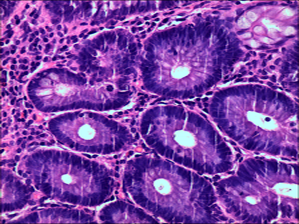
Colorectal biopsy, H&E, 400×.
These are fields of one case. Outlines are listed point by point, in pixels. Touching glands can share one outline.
Glands in the picture above:
(0, 169) (0, 212) (18, 210) (24, 205) (31, 190) (18, 177)
(96, 223) (87, 214) (60, 207) (39, 209) (9, 223)
(26, 162) (31, 180) (49, 198) (94, 205) (108, 193) (108, 171) (96, 161) (70, 152) (40, 150)
(140, 44) (127, 30) (104, 31) (85, 42) (76, 60) (78, 73) (62, 67) (36, 73) (28, 95) (42, 111) (117, 109) (131, 96) (125, 87) (135, 80) (133, 58)
(43, 0) (53, 23) (80, 17) (92, 25) (122, 19) (127, 14) (172, 9) (197, 0)
(47, 126) (61, 143) (73, 150) (108, 153) (126, 148) (131, 138) (125, 127) (88, 112) (62, 114) (51, 119)
(100, 216) (103, 223) (157, 223) (141, 209) (123, 201) (106, 205)
(127, 162) (123, 190) (167, 223) (225, 220) (206, 177) (156, 158) (134, 157)
(298, 0) (260, 0) (236, 17) (194, 17) (193, 25) (155, 32) (144, 43) (142, 88) (180, 99) (206, 91) (240, 58) (243, 46) (277, 48) (298, 36)
(143, 115) (142, 136) (160, 154) (202, 173) (230, 168) (230, 151) (206, 119) (179, 106) (155, 107)
(215, 92) (208, 110) (224, 134) (247, 149) (298, 159) (297, 102) (252, 84)
(217, 185) (220, 200) (240, 223) (298, 223) (298, 164) (248, 158) (239, 164) (235, 177)
(287, 48) (280, 61) (281, 75) (279, 81) (287, 91) (298, 96) (298, 43)
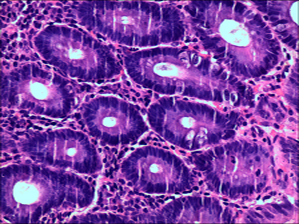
Glands in the picture above:
(0, 73) (0, 105) (63, 117) (71, 111) (70, 86) (59, 76) (44, 72) (36, 64) (21, 65) (7, 76)
(0, 168) (0, 212) (11, 223) (39, 223) (52, 208) (87, 206) (92, 200) (93, 188) (75, 174) (35, 165)
(19, 142) (25, 154) (38, 163) (68, 167) (88, 174) (101, 167) (93, 144) (79, 131) (47, 130) (37, 137)
(35, 36) (39, 51) (64, 76) (95, 81) (120, 70) (111, 49) (79, 28) (48, 26)
(234, 221) (230, 218) (227, 209) (223, 210) (215, 198) (187, 196) (174, 199) (161, 210) (153, 210) (149, 213) (132, 216) (86, 213) (74, 216) (66, 223) (234, 223)
(78, 5) (77, 12) (83, 24) (128, 45) (155, 45) (183, 36) (176, 10) (161, 8) (155, 3) (84, 0)
(81, 106) (81, 114) (91, 134) (110, 145) (134, 143) (147, 130) (137, 110) (122, 99) (92, 98)
(122, 163) (123, 175) (137, 191) (164, 193) (187, 190) (192, 186) (188, 168) (166, 149) (144, 146)
(122, 53) (129, 75) (144, 87) (161, 93) (252, 105) (249, 87) (194, 51) (158, 47)
(148, 110) (149, 122) (161, 137) (191, 150) (232, 137) (240, 123) (233, 112) (222, 114) (206, 104) (159, 98)
(189, 0) (185, 9) (205, 50) (256, 80) (278, 65) (280, 50) (269, 29) (238, 0)
(265, 148) (244, 141) (234, 142) (203, 154) (193, 154) (193, 161) (203, 172) (211, 190) (235, 199) (240, 193) (258, 192) (267, 181) (268, 165)
(298, 207) (285, 198) (279, 204) (267, 203) (255, 211) (250, 211) (245, 223) (298, 223)
(253, 0) (276, 27) (282, 41) (298, 51) (298, 0)
(261, 97) (257, 107) (258, 112) (264, 118) (275, 118) (279, 120) (286, 111) (282, 103) (276, 100) (274, 97)
(282, 138) (280, 142) (285, 156) (293, 167) (298, 170) (298, 141) (290, 137) (287, 139)
(297, 63) (293, 68) (287, 83) (289, 91) (286, 94) (286, 97) (288, 101) (298, 111) (298, 63)
The findings are those of low-grade intraepithelial neoplasia.